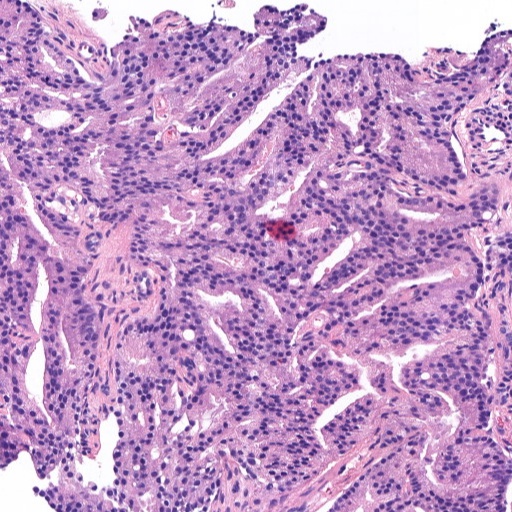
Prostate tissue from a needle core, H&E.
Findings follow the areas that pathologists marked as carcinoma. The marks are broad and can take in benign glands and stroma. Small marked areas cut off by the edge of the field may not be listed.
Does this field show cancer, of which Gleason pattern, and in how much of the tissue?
Yes: adenocarcinoma, Gleason pattern 4.
Pattern 4 in nearly all of the tissue.